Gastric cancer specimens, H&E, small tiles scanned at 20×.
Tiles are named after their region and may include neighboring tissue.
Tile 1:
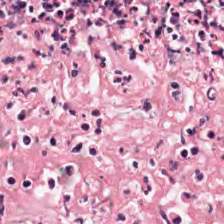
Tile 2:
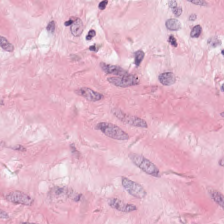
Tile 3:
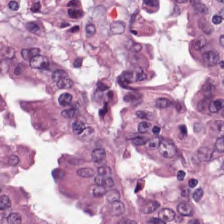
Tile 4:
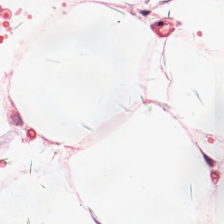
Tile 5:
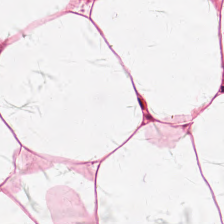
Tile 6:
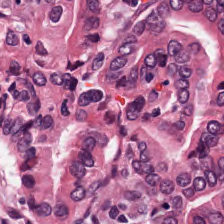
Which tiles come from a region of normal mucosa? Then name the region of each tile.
None of them.
Tile 1: debris.
Tile 2: muscle.
Tile 3: tumor epithelium.
Tile 4: adipose tissue.
Tile 5: adipose tissue.
Tile 6: tumor epithelium.